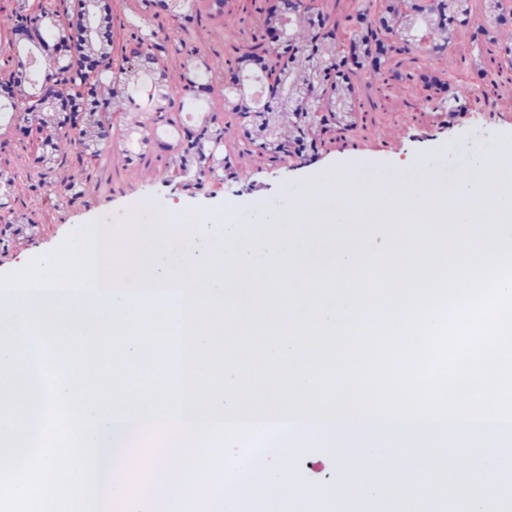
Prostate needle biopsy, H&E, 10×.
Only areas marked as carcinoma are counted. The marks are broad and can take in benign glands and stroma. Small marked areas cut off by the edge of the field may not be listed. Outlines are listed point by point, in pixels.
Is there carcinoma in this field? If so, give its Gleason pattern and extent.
Yes: prostatic adenocarcinoma, Gleason pattern 4.
Pattern 4 in about 85% of the tissue.
Pattern 4:
(0, 245) (36, 240) (104, 169) (155, 157) (154, 183) (319, 148) (372, 77) (447, 116) (461, 91) (421, 63) (458, 30) (476, 84) (511, 89) (511, 0) (0, 0)